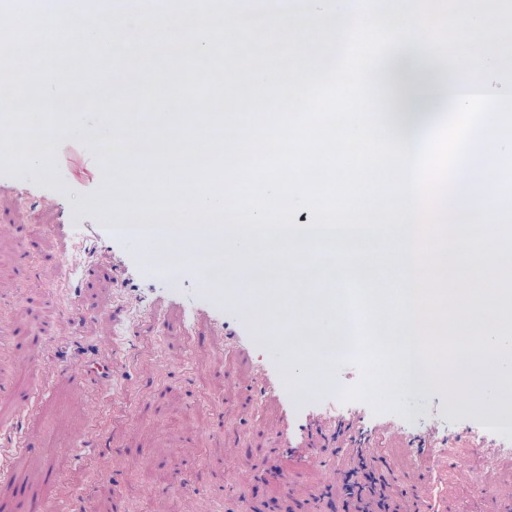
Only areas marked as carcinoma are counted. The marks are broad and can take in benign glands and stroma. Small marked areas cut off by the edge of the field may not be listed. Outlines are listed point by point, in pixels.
Prostate tissue from a needle core, H&E.
No carcinoma. Benign prostate.